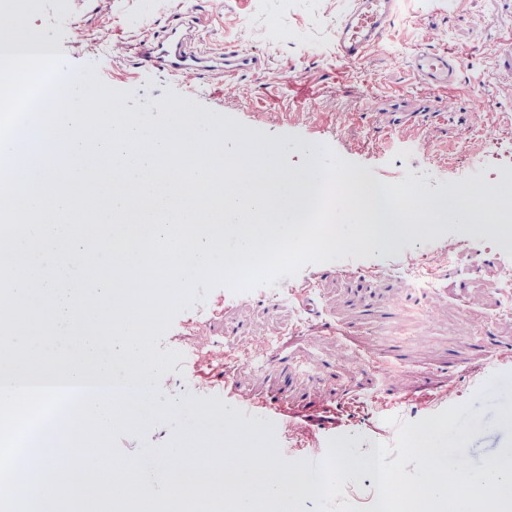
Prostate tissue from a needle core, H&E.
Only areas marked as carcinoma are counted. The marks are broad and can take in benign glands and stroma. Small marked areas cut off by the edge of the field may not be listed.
No carcinoma. Benign prostate.